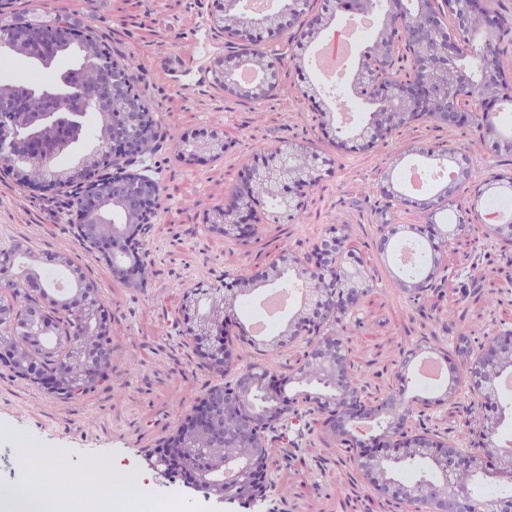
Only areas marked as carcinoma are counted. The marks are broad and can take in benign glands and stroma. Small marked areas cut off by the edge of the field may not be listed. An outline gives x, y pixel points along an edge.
H&E section of a prostate core biopsy.
Adenocarcinoma, Gleason pattern 4 in about 40% and pattern 3 in about 15% of the tissue.
Cribriform pattern: absent.
Pattern 4:
11,238 0,247 0,356 24,383 58,403 76,403 97,386 112,356 109,306 81,261 59,247
176,295 183,346 222,385 159,431 148,450 151,478 235,511 261,507 272,484 272,426 302,409 348,442 356,478 393,511 511,511 511,327 470,347 450,338 412,344 375,404 339,340 380,295 377,259 361,235 295,238 269,260 189,281
318,1 293,44 292,78 331,149 357,160 432,121 474,129 491,156 511,160 501,129 511,107 506,12 484,0
Pattern 3:
208,2 207,29 223,48 208,61 207,69 232,108 213,129 180,133 176,156 189,169 223,168 237,175 223,194 196,208 195,224 208,243 229,253 255,251 270,233 296,223 318,193 341,175 380,181 394,203 420,215 382,227 375,243 382,279 402,298 424,299 448,279 453,249 470,226 488,238 509,240 511,213 485,208 484,197 492,190 511,192 511,172 479,171 472,152 453,141 423,136 389,150 374,165 358,168 331,161 281,133 263,132 224,156 238,135 235,123 240,111 275,98 284,88 283,66 273,46 312,0